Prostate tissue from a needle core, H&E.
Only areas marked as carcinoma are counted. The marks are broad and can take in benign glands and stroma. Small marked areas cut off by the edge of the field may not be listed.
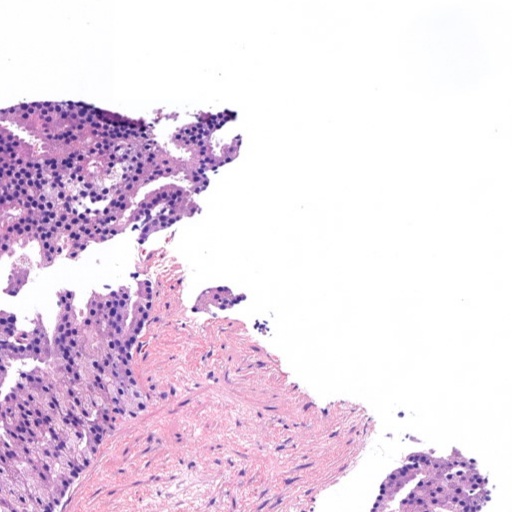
Adenocarcinoma of the prostate, Gleason pattern 4 in about 50% of the tissue.
No cribriform glands.